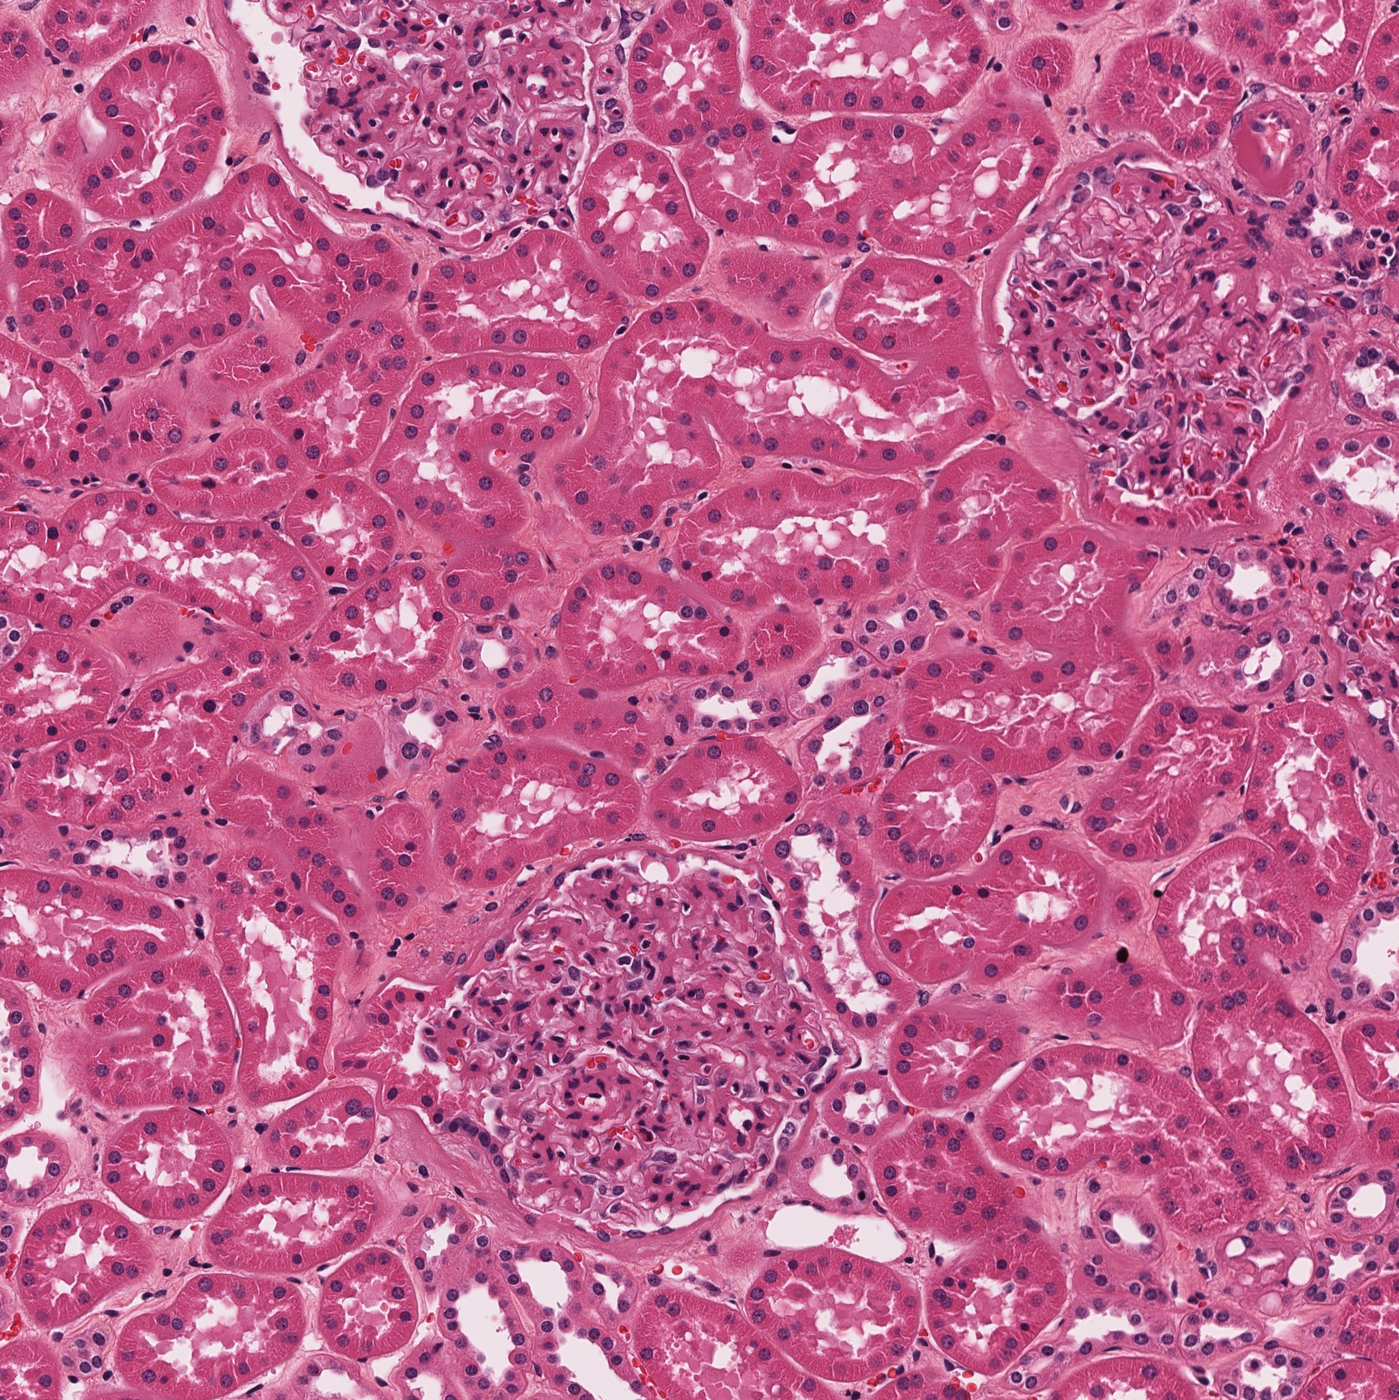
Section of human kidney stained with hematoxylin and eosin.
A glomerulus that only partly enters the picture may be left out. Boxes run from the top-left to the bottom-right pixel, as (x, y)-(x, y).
3 glomeruli, none sclerosed.
Normal:
- (228, 0)-(646, 258) (cut by the edge)
- (380, 831)-(838, 1238)
- (981, 153)-(1350, 526)